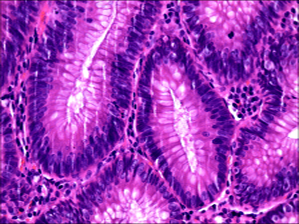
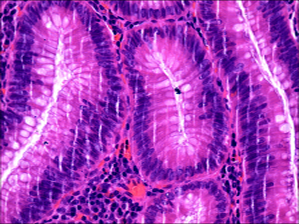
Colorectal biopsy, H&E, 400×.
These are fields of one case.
Impression: low-grade intraepithelial neoplasia.